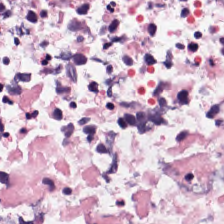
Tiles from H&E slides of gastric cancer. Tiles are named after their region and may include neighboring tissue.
Tissue class: debris.
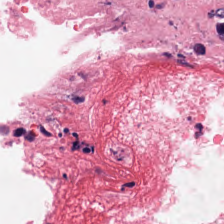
Tissue class: debris.
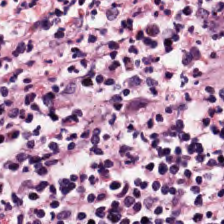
Tissue class: lymphocyte aggregate.
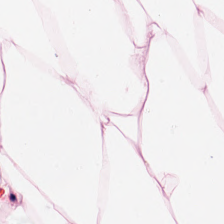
Tissue class: adipose tissue.
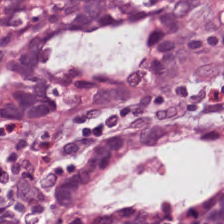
Tissue class: tumor epithelium.
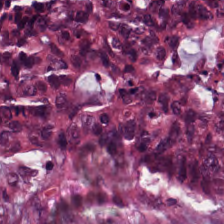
Tissue class: tumor epithelium.
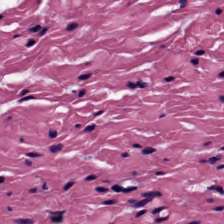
Tissue class: muscle.
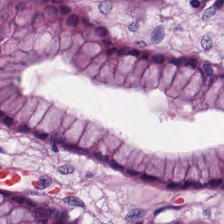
Tissue class: normal mucosa.